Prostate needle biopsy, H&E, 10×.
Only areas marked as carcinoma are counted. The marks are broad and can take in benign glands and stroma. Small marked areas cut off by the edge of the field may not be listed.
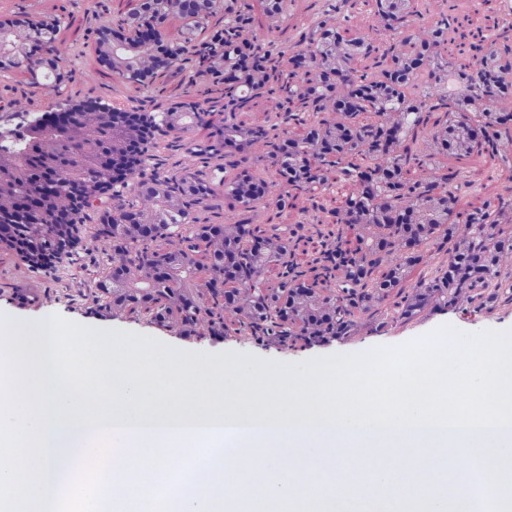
Diagnosis: prostatic adenocarcinoma
Gleason pattern 5: about 80% of the tissue
Gleason pattern 4: about 10% of the tissue